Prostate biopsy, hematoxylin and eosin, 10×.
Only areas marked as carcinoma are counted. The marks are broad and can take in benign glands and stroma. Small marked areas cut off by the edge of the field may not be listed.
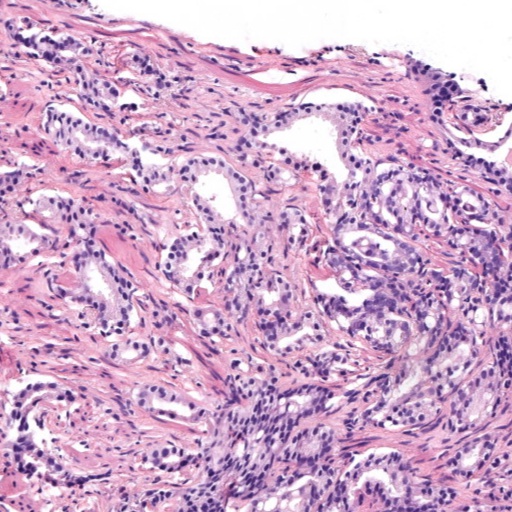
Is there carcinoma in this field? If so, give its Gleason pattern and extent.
Yes: adenocarcinoma, Gleason pattern 4.
Pattern 4 in about 35% of the tissue.